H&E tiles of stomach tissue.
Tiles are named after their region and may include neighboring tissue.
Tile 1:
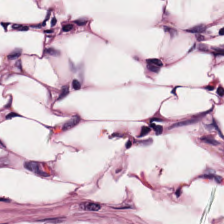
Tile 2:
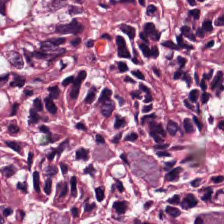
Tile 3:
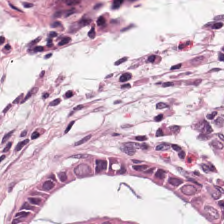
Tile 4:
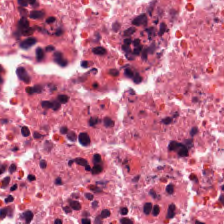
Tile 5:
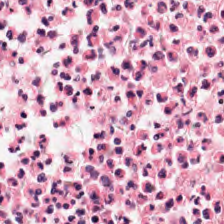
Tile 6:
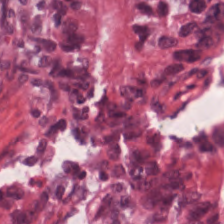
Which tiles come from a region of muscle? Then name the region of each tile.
None of them.
Tile 1: adipose tissue.
Tile 2: tumor epithelium.
Tile 3: normal mucosa.
Tile 4: debris.
Tile 5: debris.
Tile 6: tumor epithelium.